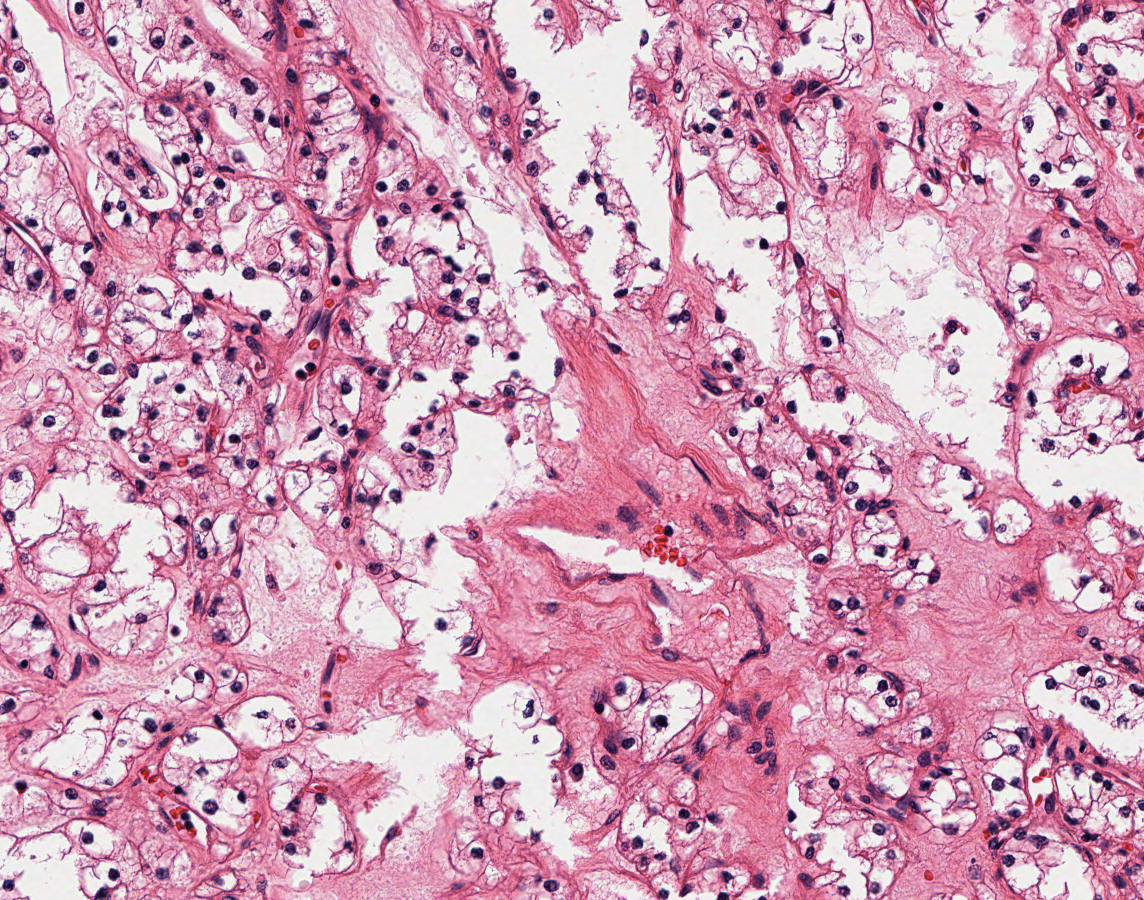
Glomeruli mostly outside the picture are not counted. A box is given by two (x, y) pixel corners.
Renal histology.
This field holds no glomerulus.